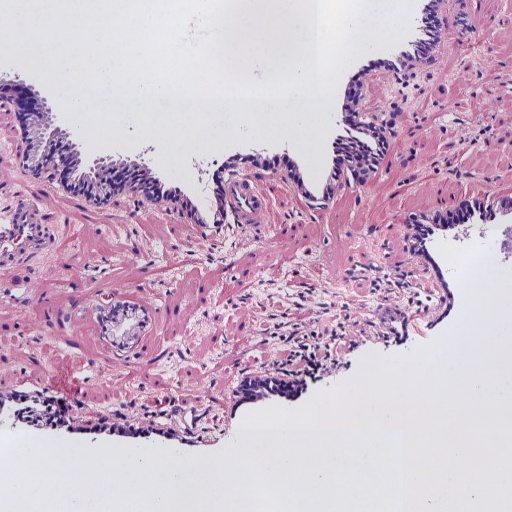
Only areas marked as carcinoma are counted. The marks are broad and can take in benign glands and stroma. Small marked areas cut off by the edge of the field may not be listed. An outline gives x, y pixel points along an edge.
Prostate biopsy, hematoxylin and eosin, 10×.
No carcinoma. Benign prostate.